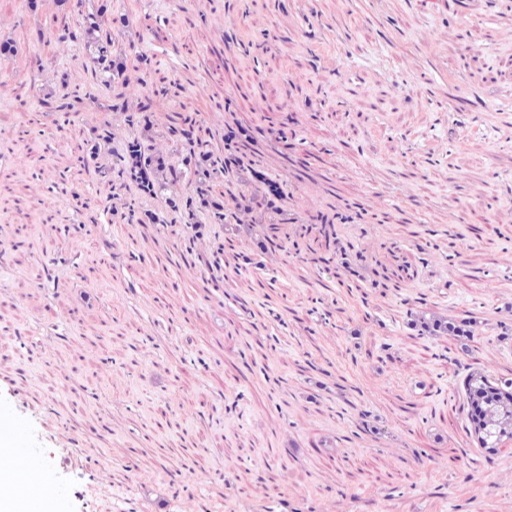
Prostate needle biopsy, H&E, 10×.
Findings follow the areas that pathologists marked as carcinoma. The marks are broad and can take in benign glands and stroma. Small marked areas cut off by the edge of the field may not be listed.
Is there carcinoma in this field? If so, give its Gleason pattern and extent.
Yes: adenocarcinoma, Gleason patterns 5 and 4.
Pattern 5 in about 30% and pattern 4 in under 5% of the tissue.